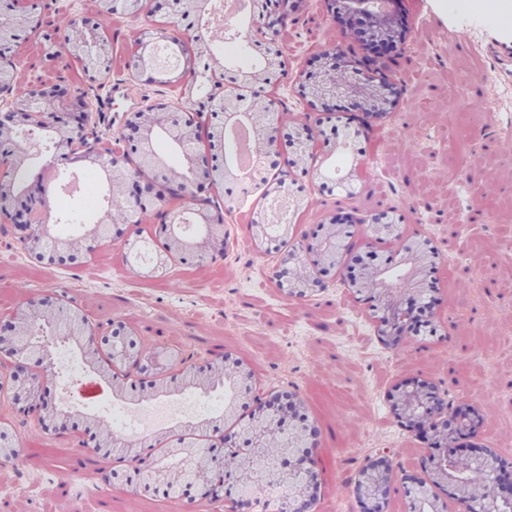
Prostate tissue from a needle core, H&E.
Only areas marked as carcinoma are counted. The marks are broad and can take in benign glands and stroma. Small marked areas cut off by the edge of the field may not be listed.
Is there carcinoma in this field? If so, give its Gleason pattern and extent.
Yes: adenocarcinoma, Gleason pattern 3.
Pattern 3 in about 85% of the tissue.